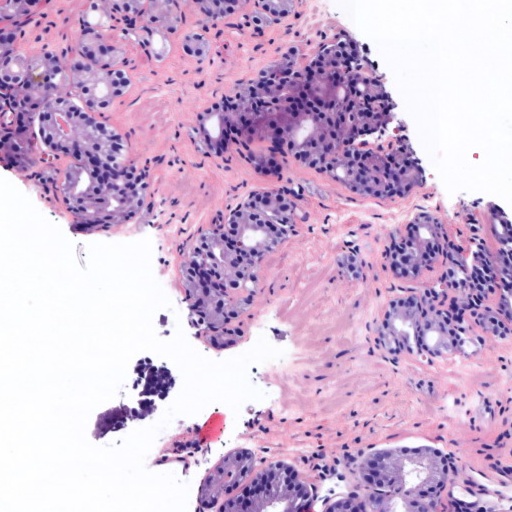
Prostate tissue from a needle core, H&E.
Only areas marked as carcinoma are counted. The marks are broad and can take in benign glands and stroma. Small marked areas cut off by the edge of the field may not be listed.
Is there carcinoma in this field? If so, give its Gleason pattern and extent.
Yes: adenocarcinoma, Gleason pattern 4.
Pattern 4 in about 60% of the tissue.